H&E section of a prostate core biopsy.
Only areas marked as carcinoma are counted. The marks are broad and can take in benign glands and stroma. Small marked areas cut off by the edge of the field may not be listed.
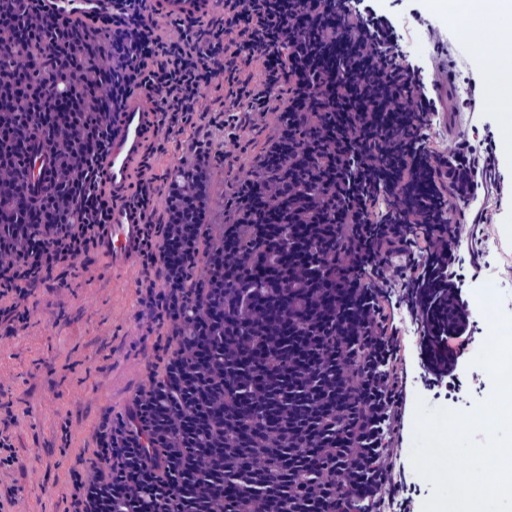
Adenocarcinoma, Gleason pattern 5 in under 5% of the tissue.